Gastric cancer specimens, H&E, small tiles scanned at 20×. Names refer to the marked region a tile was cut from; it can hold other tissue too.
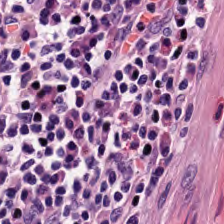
Tissue class: lymphocyte aggregate.
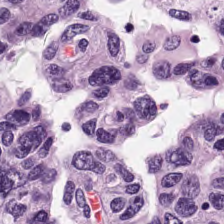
Tissue class: tumor epithelium.
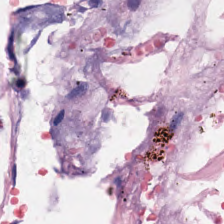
Tissue class: mucin.
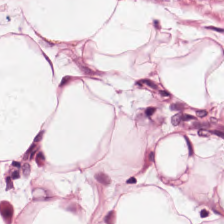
Tissue class: adipose tissue.
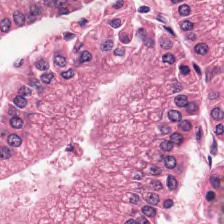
Tissue class: normal gastric mucosa.
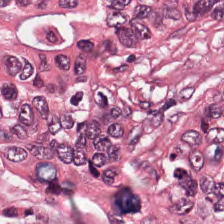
Tissue class: tumor epithelium.